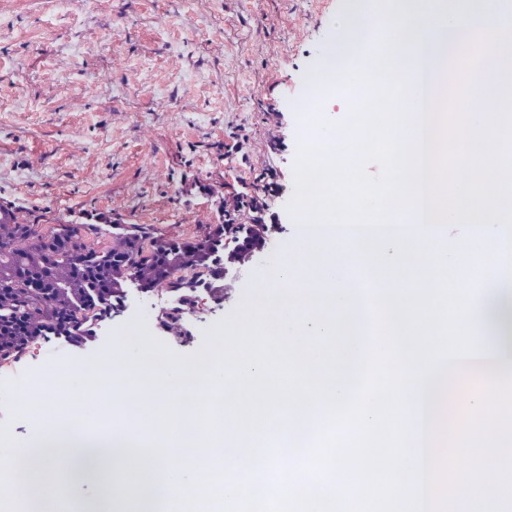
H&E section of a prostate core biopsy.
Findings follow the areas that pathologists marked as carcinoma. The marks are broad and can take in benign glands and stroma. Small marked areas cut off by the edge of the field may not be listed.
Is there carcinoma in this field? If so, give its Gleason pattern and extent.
Yes: adenocarcinoma, Gleason pattern 4.
Pattern 4 in about 20% of the tissue.